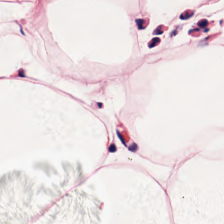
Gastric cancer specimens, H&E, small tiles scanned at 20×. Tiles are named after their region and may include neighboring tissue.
Tissue type: adipose tissue.
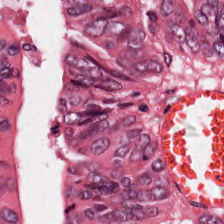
Tissue type: tumor epithelium.
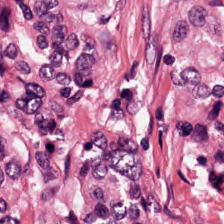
Tissue type: tumor epithelium.
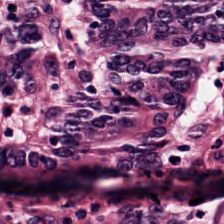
Tissue type: tumor epithelium.